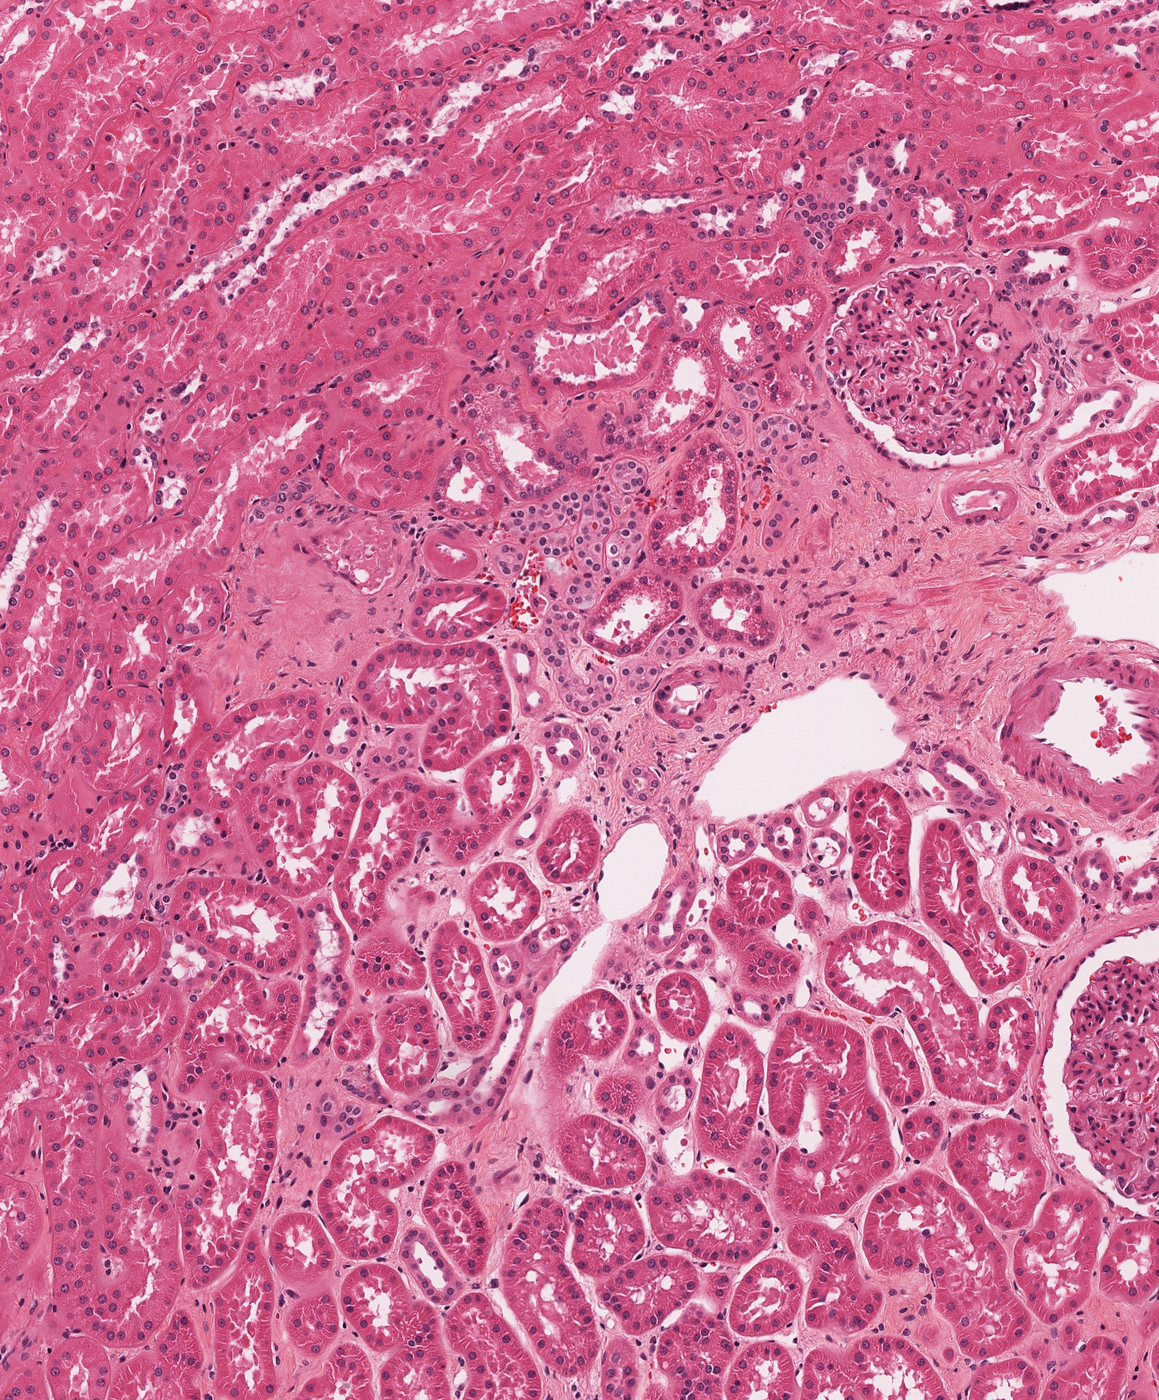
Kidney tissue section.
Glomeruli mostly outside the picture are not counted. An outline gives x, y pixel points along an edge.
2 glomeruli, none sclerotic.
Non-sclerosed:
- 859,284 834,311 820,343 840,409 865,440 927,469 955,473 998,464 1030,445 1050,416 1060,382 1057,349 1044,317 1019,288 990,268 954,262 891,266
- 1158,915 1093,938 1059,970 1032,1059 1038,1144 1064,1187 1144,1223 1158,1222 (cut by the edge)